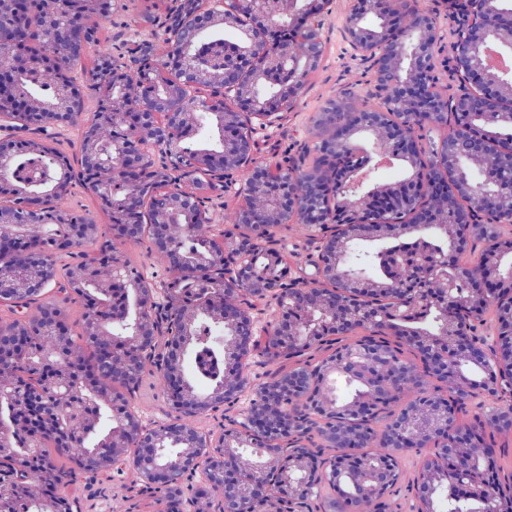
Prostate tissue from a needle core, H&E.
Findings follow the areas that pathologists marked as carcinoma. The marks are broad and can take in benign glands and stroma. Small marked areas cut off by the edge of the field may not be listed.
Diagnosis: prostatic adenocarcinoma
Gleason pattern 3: nearly all of the tissue